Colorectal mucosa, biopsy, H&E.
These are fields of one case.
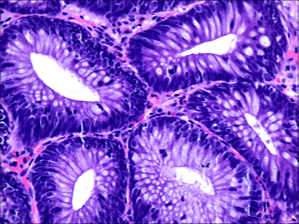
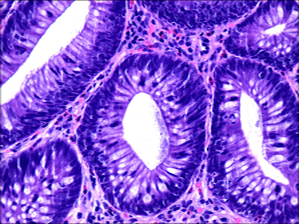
Diagnosis: low-grade dysplasia (intraepithelial neoplasia).